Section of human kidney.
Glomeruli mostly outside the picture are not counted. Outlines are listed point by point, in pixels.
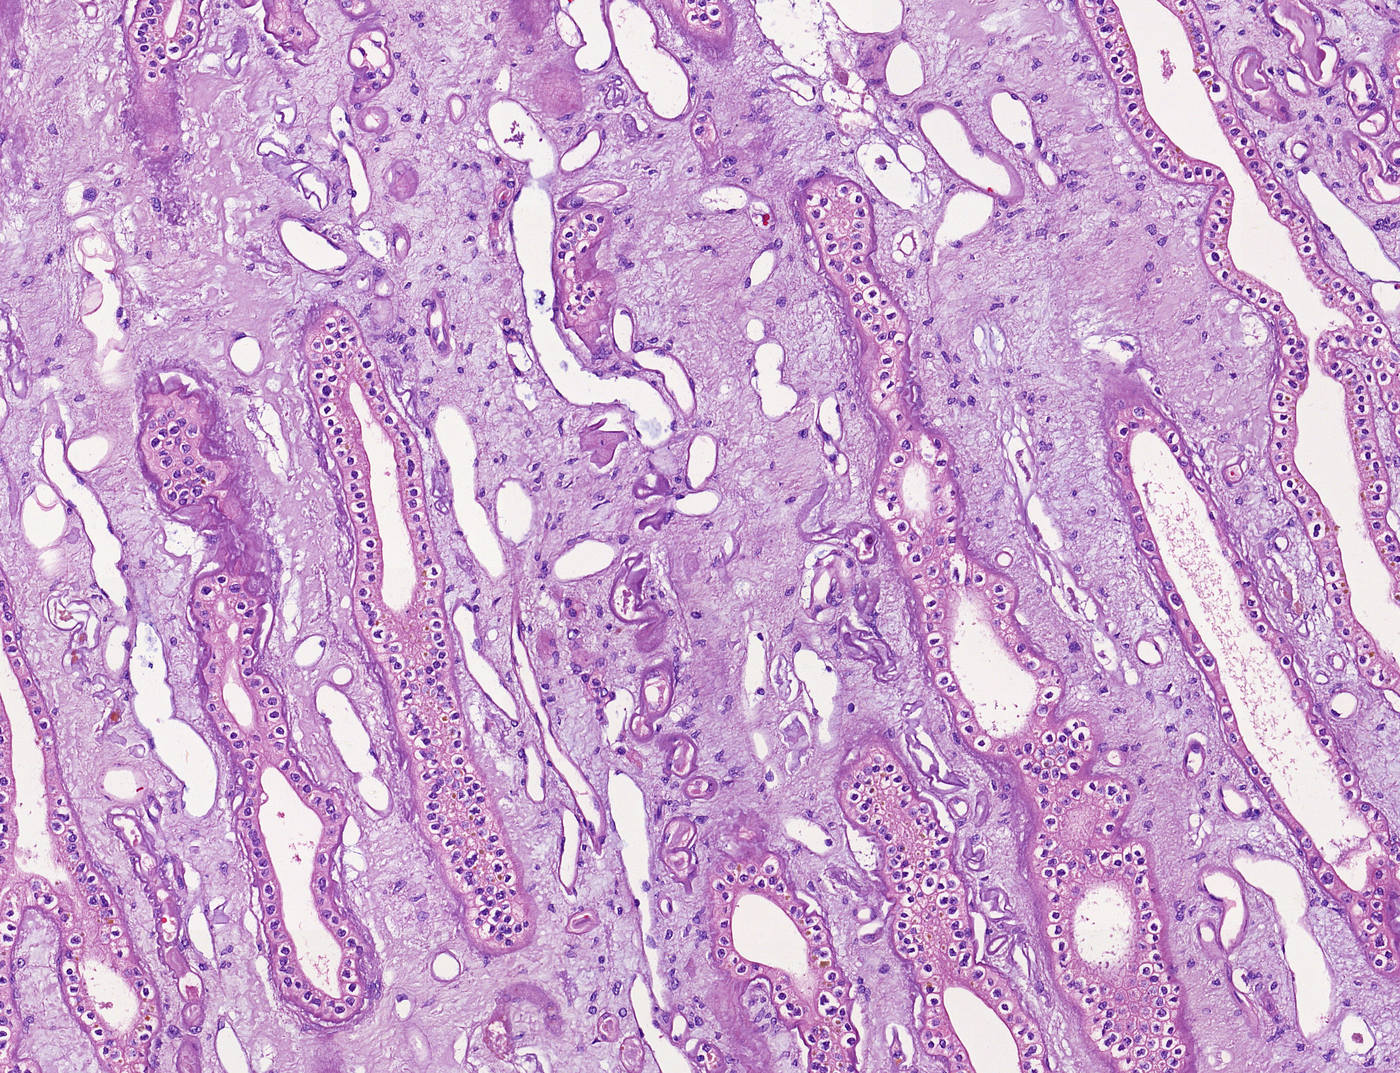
No glomeruli in this field.